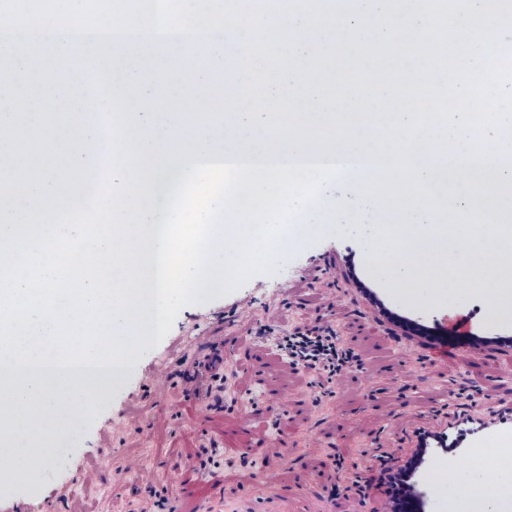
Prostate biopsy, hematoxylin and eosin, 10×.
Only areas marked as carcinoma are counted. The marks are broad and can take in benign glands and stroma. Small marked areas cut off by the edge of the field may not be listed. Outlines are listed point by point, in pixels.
No carcinoma. Benign prostate.